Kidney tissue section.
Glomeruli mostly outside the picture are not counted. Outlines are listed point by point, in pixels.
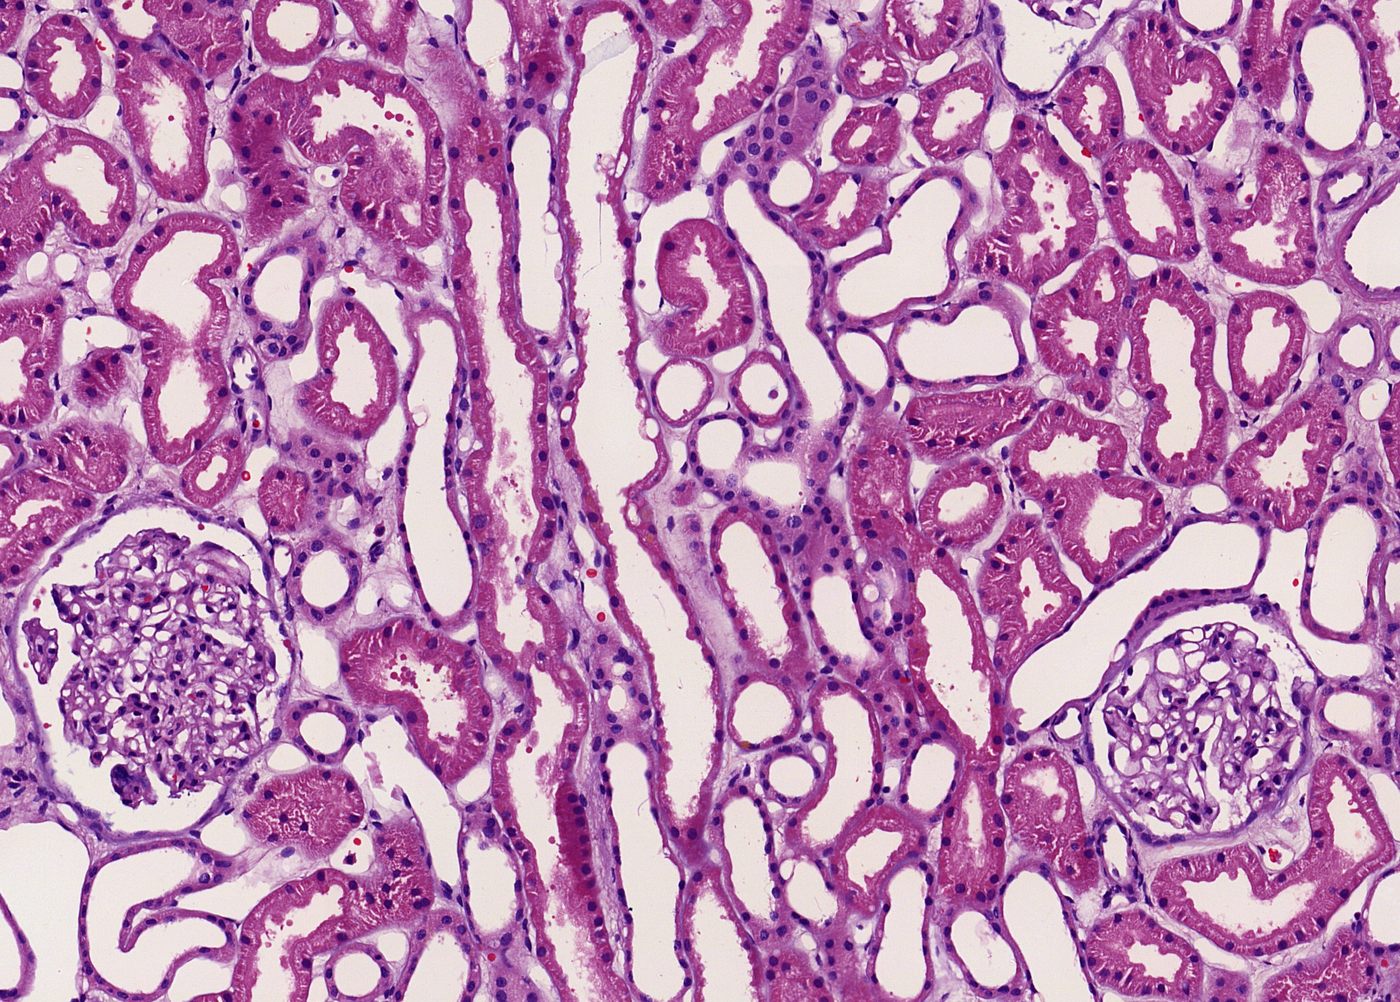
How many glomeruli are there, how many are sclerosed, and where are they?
2 glomeruli, none sclerosed.
Normal:
- (212, 503) (107, 513) (47, 555) (12, 620) (25, 770) (70, 836) (146, 848) (214, 823) (269, 766) (290, 718) (303, 622) (270, 554)
- (1268, 587) (1170, 617) (1104, 677) (1079, 765) (1115, 842) (1200, 862) (1286, 804) (1322, 742) (1325, 655)